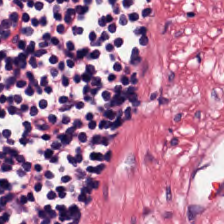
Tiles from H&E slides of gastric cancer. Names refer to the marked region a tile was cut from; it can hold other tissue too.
Lymphocyte aggregate.
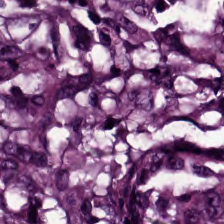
Tumor epithelium.
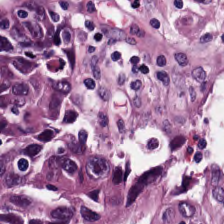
Tumor epithelium.
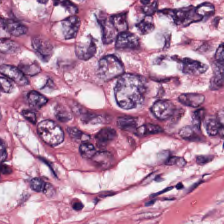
Tumor epithelium.